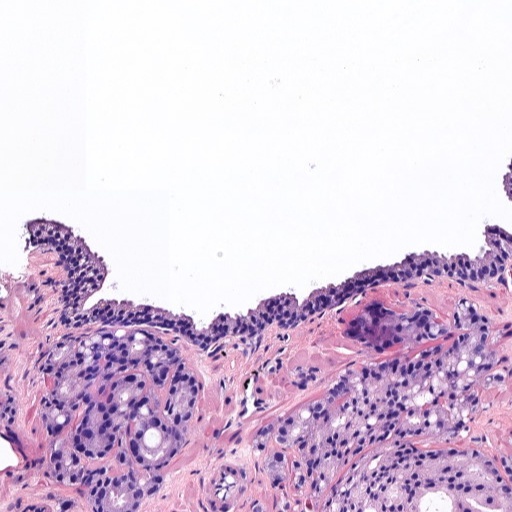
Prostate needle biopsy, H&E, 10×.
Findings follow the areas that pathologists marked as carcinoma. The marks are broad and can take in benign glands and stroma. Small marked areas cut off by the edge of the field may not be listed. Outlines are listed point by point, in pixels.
Diagnosis: adenocarcinoma of the prostate
Gleason pattern 4: about 35% of the tissue
Gleason pattern 3: under 5% of the tissue
There is a cribriform component.
Pattern 4:
(246, 447) (254, 468) (270, 480) (267, 498) (247, 511) (316, 511) (329, 477) (353, 455) (386, 441) (394, 443) (337, 478) (318, 511) (423, 511) (429, 495) (443, 495) (448, 511) (511, 511) (511, 474) (487, 454) (430, 452) (400, 442) (450, 448) (474, 435) (485, 398) (510, 380) (490, 348) (490, 311) (468, 300) (448, 313) (416, 303) (398, 313) (382, 299) (369, 302) (340, 334) (331, 358) (292, 373) (289, 381) (301, 394)
Pattern 3:
(146, 394) (133, 401) (125, 427) (125, 452) (132, 467) (125, 474) (104, 476) (88, 487) (86, 501) (90, 511) (139, 511) (148, 477) (175, 463) (187, 443) (184, 436) (157, 416)